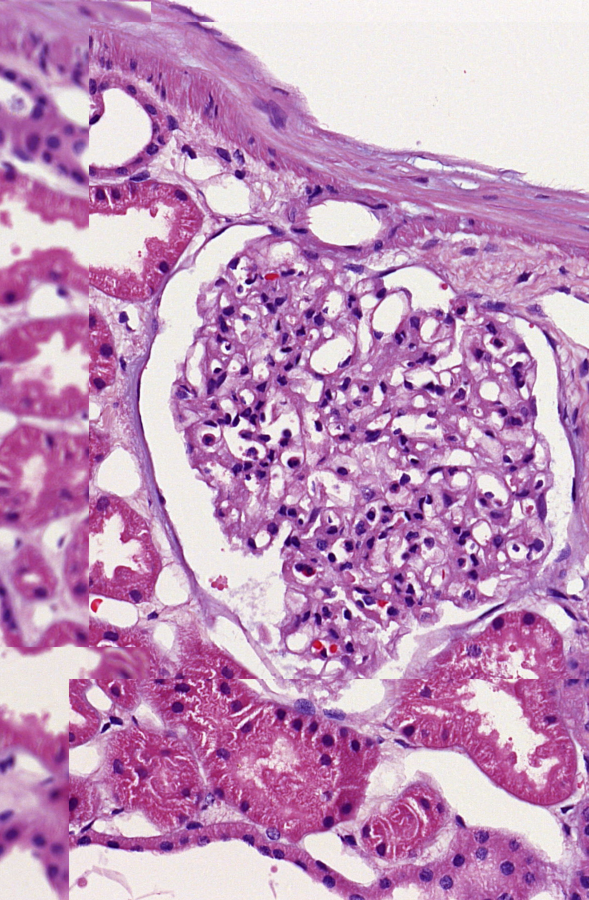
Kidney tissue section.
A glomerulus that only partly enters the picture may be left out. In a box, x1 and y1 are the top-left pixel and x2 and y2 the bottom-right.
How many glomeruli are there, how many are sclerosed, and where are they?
One non-sclerosed glomerulus.
Non-sclerosed:
- x1=138 y1=210 x2=579 y2=722